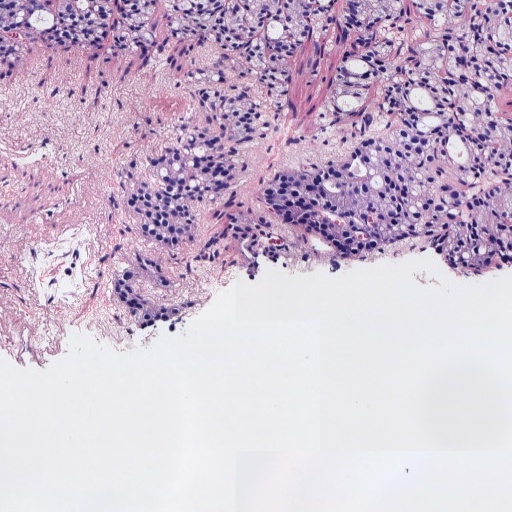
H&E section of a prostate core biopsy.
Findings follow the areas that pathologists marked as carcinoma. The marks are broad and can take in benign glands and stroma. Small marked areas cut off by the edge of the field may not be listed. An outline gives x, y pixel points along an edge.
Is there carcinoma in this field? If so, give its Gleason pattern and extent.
Yes: adenocarcinoma of the prostate, Gleason pattern 4.
Pattern 4 in about 75% of the tissue.
No cribriform glands.
Pattern 4:
0,0 0,97 198,105 113,269 121,331 298,246 410,238 511,270 511,0